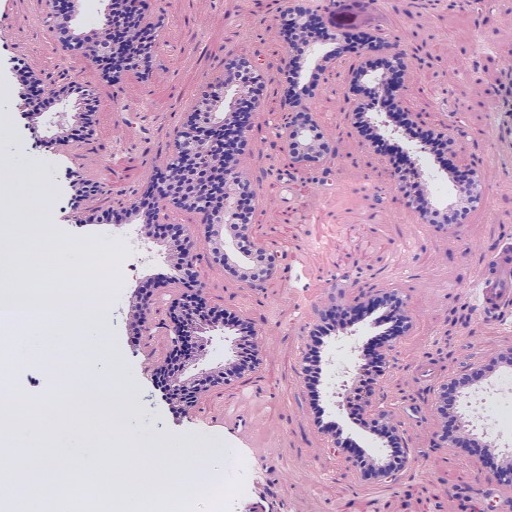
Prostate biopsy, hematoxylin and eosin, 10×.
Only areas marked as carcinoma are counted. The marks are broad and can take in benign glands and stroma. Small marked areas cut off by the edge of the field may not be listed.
Benign prostatic tissue; no carcinoma.